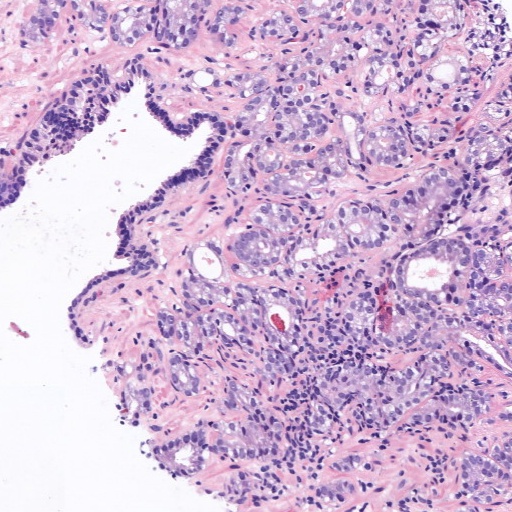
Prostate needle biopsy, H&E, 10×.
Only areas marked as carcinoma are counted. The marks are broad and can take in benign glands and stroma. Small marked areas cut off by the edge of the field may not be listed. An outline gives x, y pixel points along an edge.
Adenocarcinoma, Gleason pattern 3 in about 30% of the tissue.
Pattern 3:
0,78 19,65 51,67 89,57 114,63 202,61 212,55 208,40 221,0 0,0
217,176 234,195 293,200 428,163 511,88 505,0 240,0 251,14 224,72